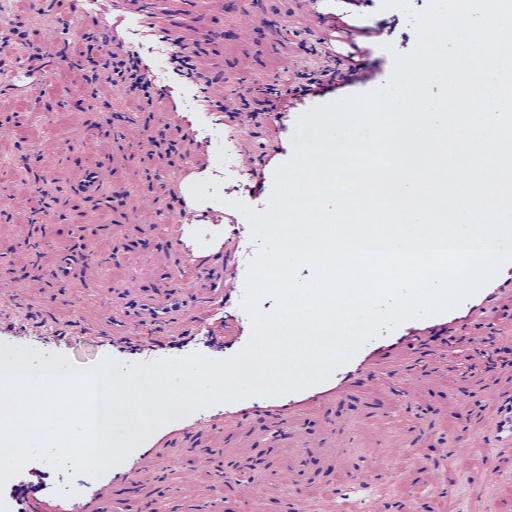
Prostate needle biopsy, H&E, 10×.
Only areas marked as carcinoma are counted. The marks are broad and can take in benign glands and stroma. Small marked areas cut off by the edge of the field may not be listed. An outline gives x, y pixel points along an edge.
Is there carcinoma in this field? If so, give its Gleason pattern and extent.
Benign prostatic tissue; no carcinoma.